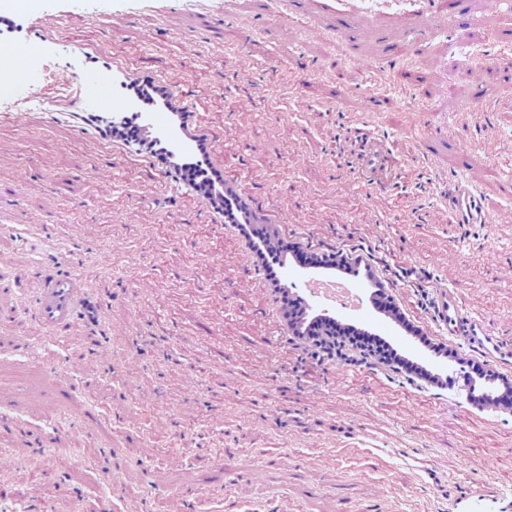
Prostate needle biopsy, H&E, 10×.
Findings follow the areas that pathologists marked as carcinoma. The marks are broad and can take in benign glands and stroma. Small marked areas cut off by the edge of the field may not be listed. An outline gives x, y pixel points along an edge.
No carcinoma. Benign prostate.